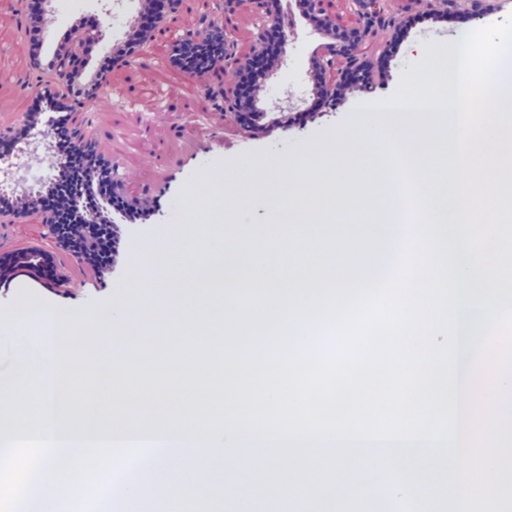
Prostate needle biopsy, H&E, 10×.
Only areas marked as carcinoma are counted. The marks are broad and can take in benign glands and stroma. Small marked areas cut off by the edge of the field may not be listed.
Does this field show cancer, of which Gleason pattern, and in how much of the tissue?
No carcinoma. Benign prostate.